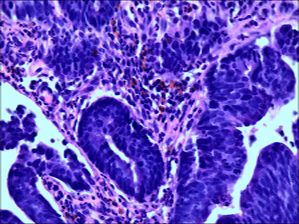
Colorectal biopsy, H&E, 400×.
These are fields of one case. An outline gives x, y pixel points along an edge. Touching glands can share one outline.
Tumor in the picture above:
0,0 2,11 15,14 21,26 39,25 50,35 45,62 66,81 92,72 92,63 108,47 102,31 119,0
22,105 18,105 15,110 8,111 11,114 9,121 0,121 0,149 13,148 19,139 33,140 35,135 34,116 28,114 24,117
22,145 8,174 10,195 35,223 64,223 37,190 36,175 47,173 80,191 88,189 89,185 93,183 88,171 70,149 64,152 67,160 64,161 51,147 38,145 29,150 25,145
99,98 83,110 78,144 127,197 144,201 146,193 163,184 158,147 129,117 123,104 112,97
290,25 275,33 273,47 262,50 261,60 247,46 236,46 224,58 212,56 209,48 229,38 210,21 200,25 195,20 194,29 182,44 148,40 147,52 174,73 205,63 209,106 198,123 205,135 180,154 170,223 203,223 218,203 230,202 226,187 237,179 246,161 237,128 255,123 266,113 275,116 294,96 295,78 281,58 284,54 298,61 298,31
298,120 293,124 297,152 276,142 265,147 241,193 242,213 223,215 216,223 298,223
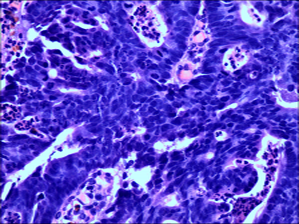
Tumor in the picture above:
26,6 23,19 71,54 44,51 36,38 29,59 13,62 0,105 22,112 0,121 0,195 65,128 82,148 13,184 0,216 18,210 21,223 50,223 83,181 133,150 136,167 151,167 148,191 134,182 120,189 102,223 221,223 226,200 255,184 245,160 257,159 268,133 286,141 258,223 298,223 298,108 272,94 298,100 298,0 257,0 269,15 257,28 240,19 236,0; excluding 13,127 17,122 37,116 41,122 40,129 48,136 49,140 47,142 44,142 37,138 30,137 27,135 17,134 14,131; excluding 204,17 208,22 200,64 194,71 196,75 190,82 179,88 175,73 176,63 183,52 188,49 188,40 194,21 197,18; excluding 138,6 145,5 160,14 167,25 168,34 160,46 148,47 140,41 132,29 130,20
Diagnosis: adenocarcinoma.